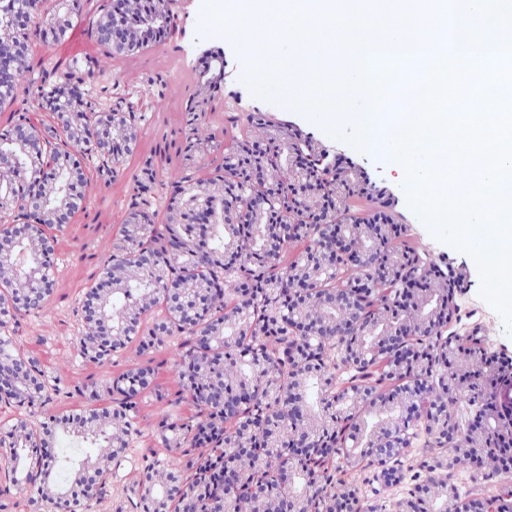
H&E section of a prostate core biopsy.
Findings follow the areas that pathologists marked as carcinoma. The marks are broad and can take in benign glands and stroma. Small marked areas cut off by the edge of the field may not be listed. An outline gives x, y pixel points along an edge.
Prostatic adenocarcinoma, Gleason pattern 4 in about 65% of the tissue.
Pattern 4:
111,210 74,317 164,401 157,484 134,511 511,511 511,341 360,161 294,119 241,116